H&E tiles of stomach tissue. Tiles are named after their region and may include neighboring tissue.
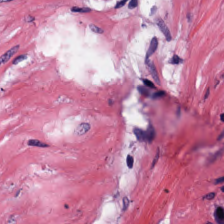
Region of smooth muscle.
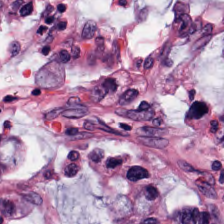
Region of tumor epithelium.
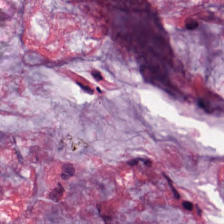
Region of mucin.
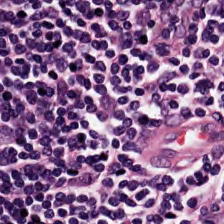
Region of lymphocyte aggregate.